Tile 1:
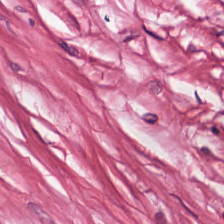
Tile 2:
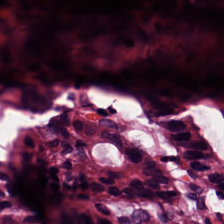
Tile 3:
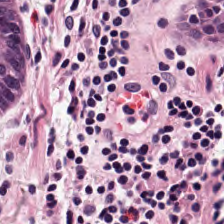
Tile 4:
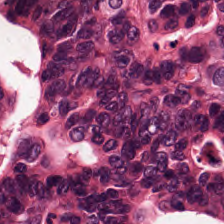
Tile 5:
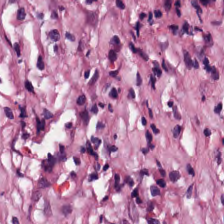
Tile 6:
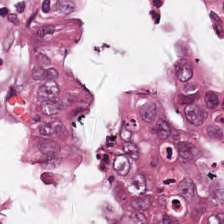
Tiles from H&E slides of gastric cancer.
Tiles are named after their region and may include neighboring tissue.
Tile 1: muscle.
Tile 2: tumor epithelium.
Tile 3: lymphocyte aggregate.
Tile 4: tumor epithelium.
Tile 5: stroma.
Tile 6: tumor epithelium.